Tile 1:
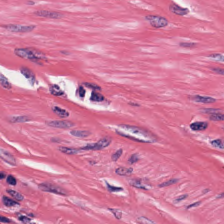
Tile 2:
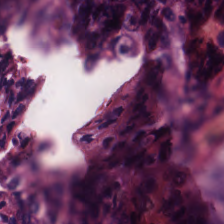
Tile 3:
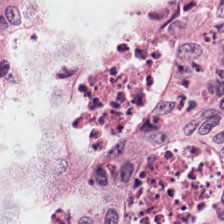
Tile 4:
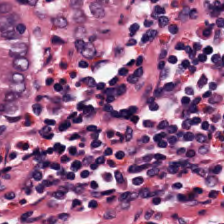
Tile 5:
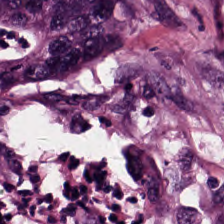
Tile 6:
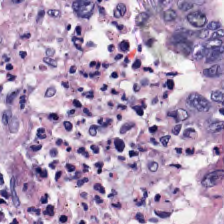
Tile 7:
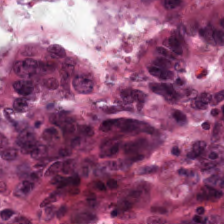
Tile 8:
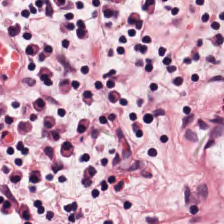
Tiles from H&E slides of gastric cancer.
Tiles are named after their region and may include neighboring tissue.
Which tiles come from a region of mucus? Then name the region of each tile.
None of them.
Tile 1: muscle.
Tile 2: tumor epithelium.
Tile 3: debris.
Tile 4: lymphocyte aggregate.
Tile 5: tumor epithelium.
Tile 6: debris.
Tile 7: tumor epithelium.
Tile 8: lymphocyte aggregate.